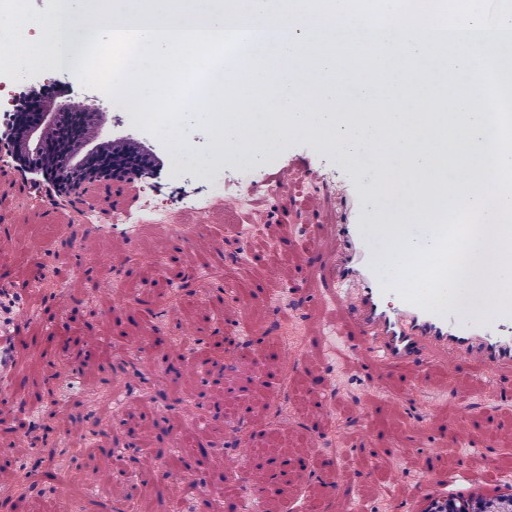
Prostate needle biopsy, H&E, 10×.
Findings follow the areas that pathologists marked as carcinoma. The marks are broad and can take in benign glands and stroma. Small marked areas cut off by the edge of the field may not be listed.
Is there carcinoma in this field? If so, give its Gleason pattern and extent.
No carcinoma. Benign prostate.